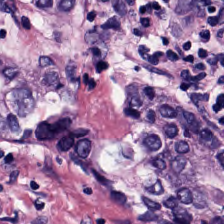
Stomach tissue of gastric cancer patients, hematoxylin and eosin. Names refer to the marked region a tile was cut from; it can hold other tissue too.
Tissue type: tumor epithelium.
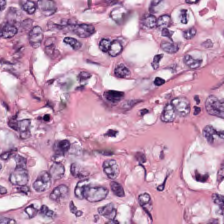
Tissue type: tumor epithelium.
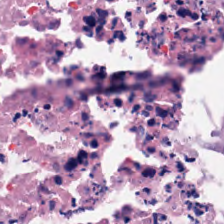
Tissue type: debris.
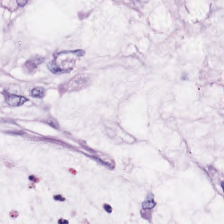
Tissue type: mucin.